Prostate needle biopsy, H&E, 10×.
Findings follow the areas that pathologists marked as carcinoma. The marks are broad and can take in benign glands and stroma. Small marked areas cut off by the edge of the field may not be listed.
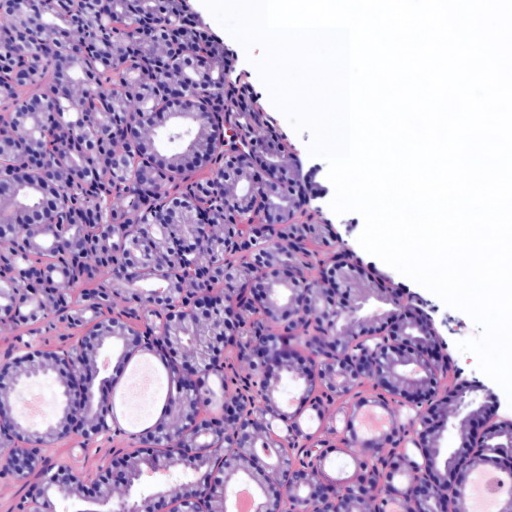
Adenocarcinoma, Gleason pattern 4 in about 30% of the tissue.